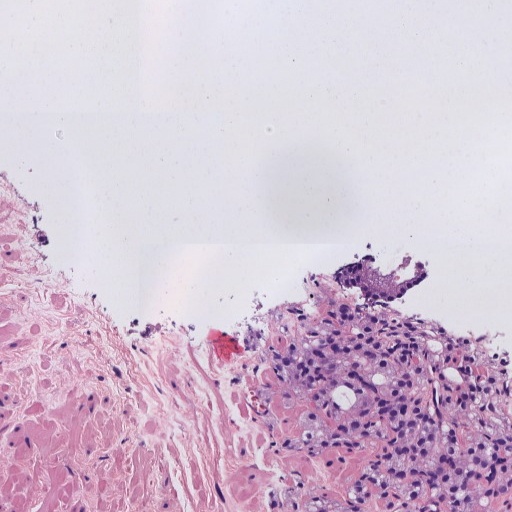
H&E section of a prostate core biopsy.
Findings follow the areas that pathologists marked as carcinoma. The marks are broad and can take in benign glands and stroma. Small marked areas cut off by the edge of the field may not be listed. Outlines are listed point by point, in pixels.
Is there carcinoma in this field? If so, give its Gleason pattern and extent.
Yes: prostatic adenocarcinoma, Gleason pattern 4.
Pattern 4 in about 45% of the tissue.
No cribriform glands.
Pattern 4:
278,313 249,418 275,419 297,399 298,430 273,437 286,471 263,490 267,511 511,511 510,379 479,347 396,312 405,279 352,261 323,317